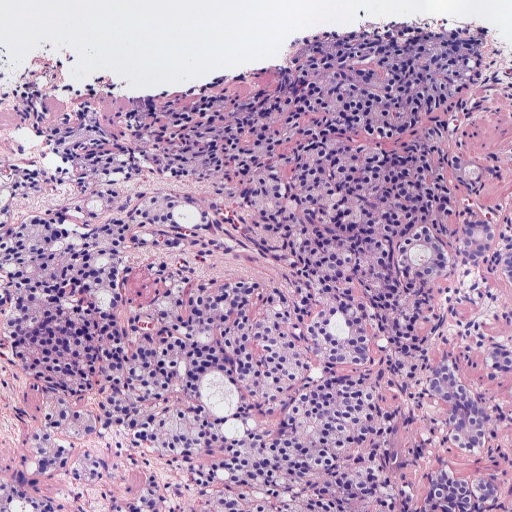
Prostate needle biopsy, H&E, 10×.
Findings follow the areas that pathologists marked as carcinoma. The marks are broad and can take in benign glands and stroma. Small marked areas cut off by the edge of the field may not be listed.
Adenocarcinoma of the prostate, Gleason pattern 4 in nearly all of the tissue.